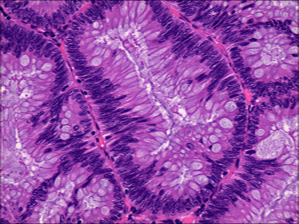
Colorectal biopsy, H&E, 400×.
Impression: low-grade dysplasia (intraepithelial neoplasia).